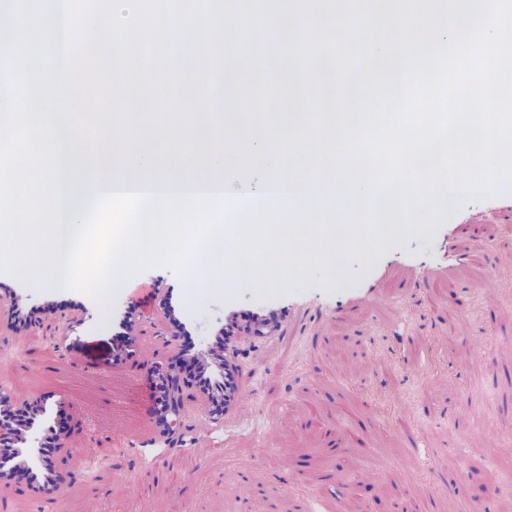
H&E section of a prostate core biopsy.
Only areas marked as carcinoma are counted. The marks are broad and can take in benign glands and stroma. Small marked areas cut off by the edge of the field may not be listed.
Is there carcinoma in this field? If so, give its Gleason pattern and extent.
Benign prostatic tissue; no carcinoma.